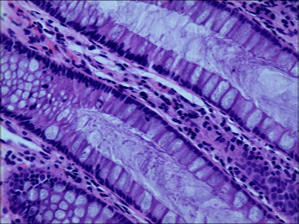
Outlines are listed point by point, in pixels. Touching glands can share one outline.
Colorectal mucosa, biopsy, H&E.
Findings: bland colorectal crypts without dysplasia.
Crypts:
0,33 0,112 152,223 283,223 157,113
7,180 10,208 25,223 132,223 87,189 37,167 20,167
31,0 298,161 298,51 217,0